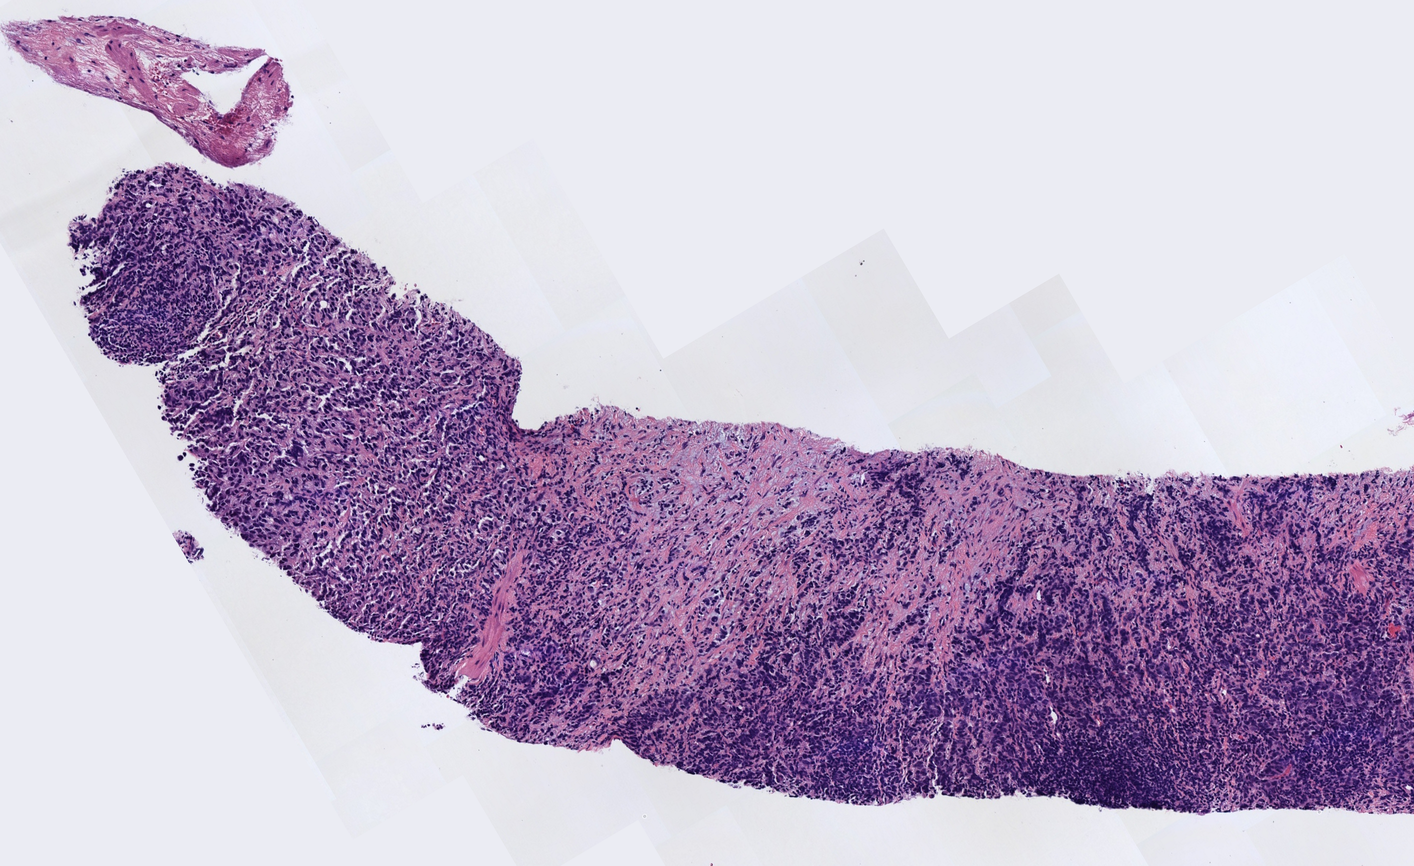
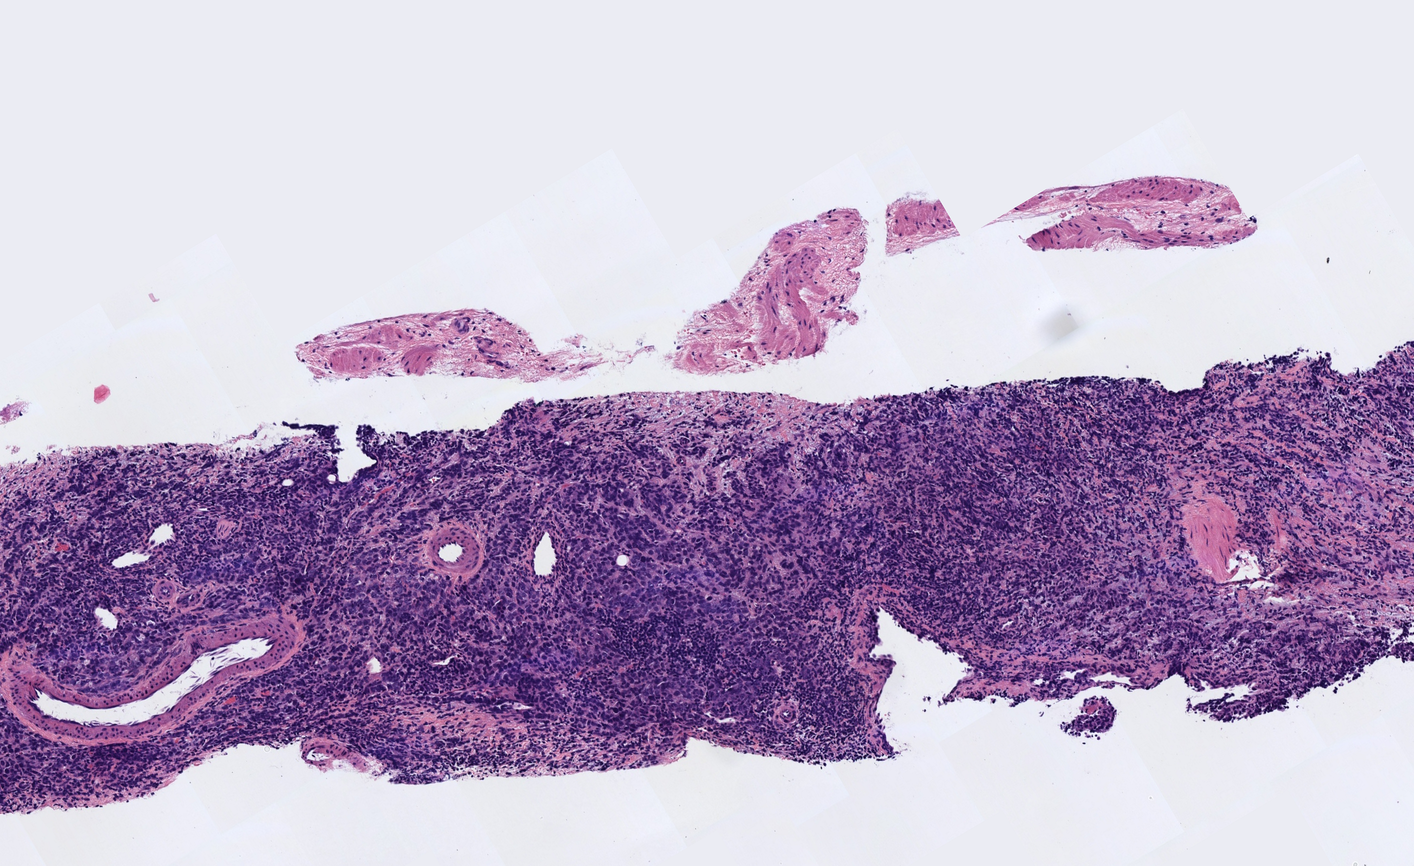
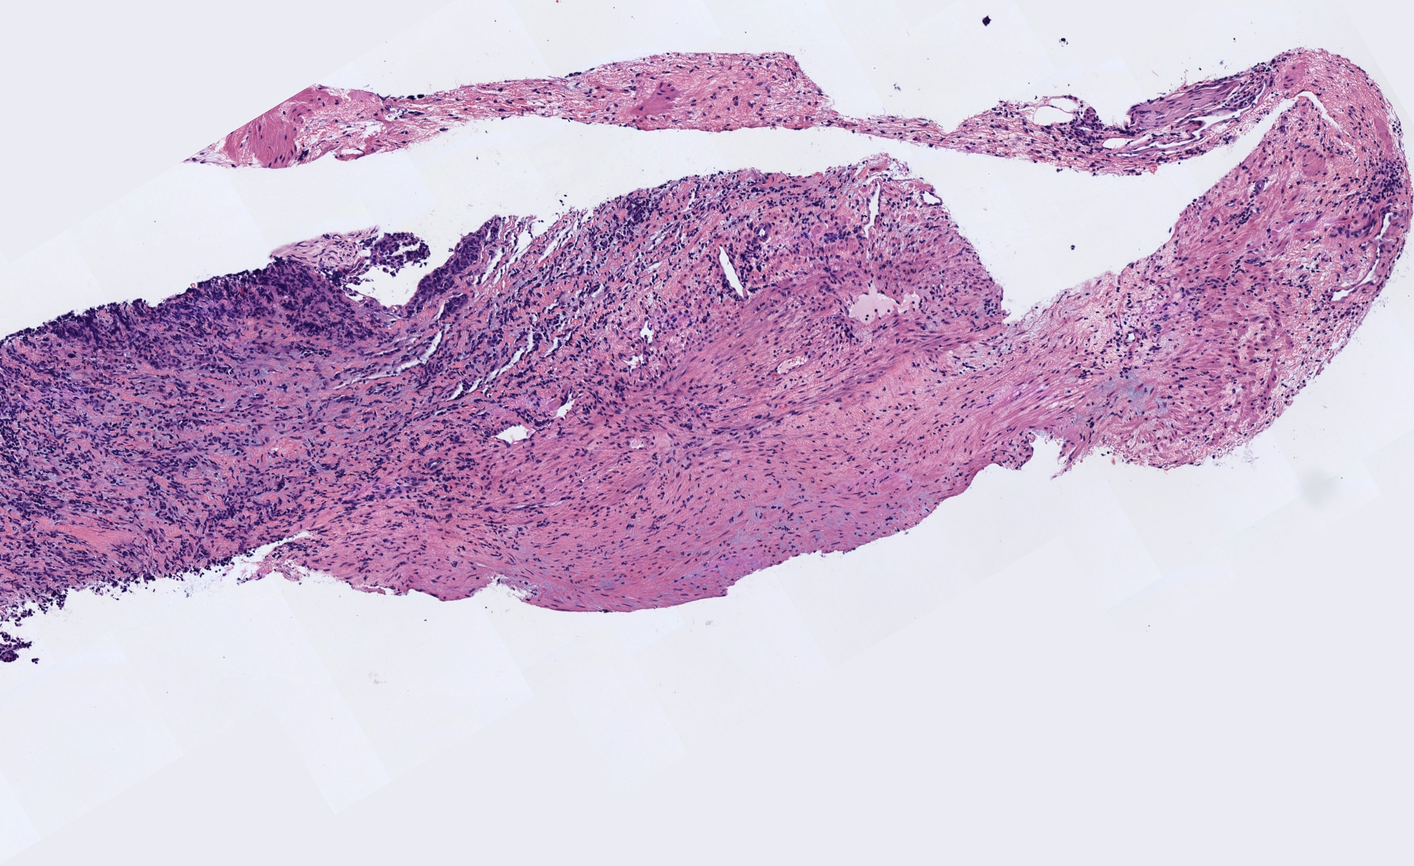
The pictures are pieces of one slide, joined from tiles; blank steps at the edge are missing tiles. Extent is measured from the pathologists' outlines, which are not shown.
H&E slide of a prostate biopsy.
Adenocarcinoma of the prostate, Gleason score 5+5=10, grade group 5.
Carcinoma involves about 50% of the tissue.